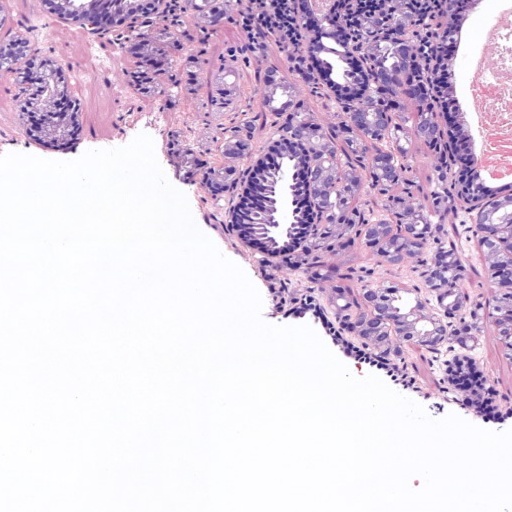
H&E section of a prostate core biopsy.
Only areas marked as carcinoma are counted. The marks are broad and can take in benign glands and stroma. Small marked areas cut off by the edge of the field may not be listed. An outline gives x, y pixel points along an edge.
Adenocarcinoma, Gleason pattern 4 in about 55% of the tissue.
Cribriform pattern: absent.
Pattern 4:
125,61 136,111 161,120 162,159 177,183 219,204 239,195 274,141 306,143 319,228 285,262 294,282 338,331 435,399 436,366 469,356 492,370 511,400 511,196 457,207 441,108 408,18 381,10 362,25 358,49 380,92 366,108 344,111 283,68 255,74 220,59 237,17 234,0 189,1 194,45 186,59 148,38